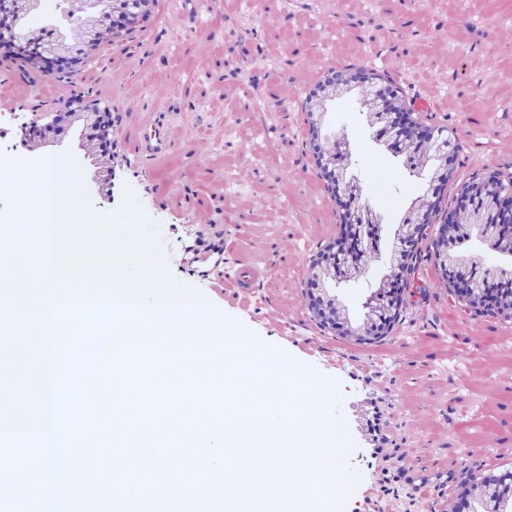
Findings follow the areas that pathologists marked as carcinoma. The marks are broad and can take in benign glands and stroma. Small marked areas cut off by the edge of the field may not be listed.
Prostate biopsy, hematoxylin and eosin, 10×.
Benign prostatic tissue; no carcinoma.